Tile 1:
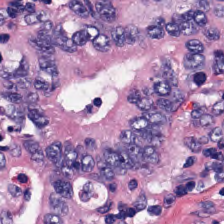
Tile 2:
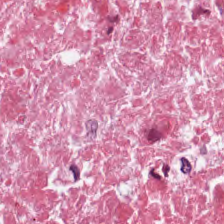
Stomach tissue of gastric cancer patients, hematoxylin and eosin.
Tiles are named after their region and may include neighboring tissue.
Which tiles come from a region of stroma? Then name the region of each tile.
None of them.
Tile 1: tumor epithelium.
Tile 2: debris.